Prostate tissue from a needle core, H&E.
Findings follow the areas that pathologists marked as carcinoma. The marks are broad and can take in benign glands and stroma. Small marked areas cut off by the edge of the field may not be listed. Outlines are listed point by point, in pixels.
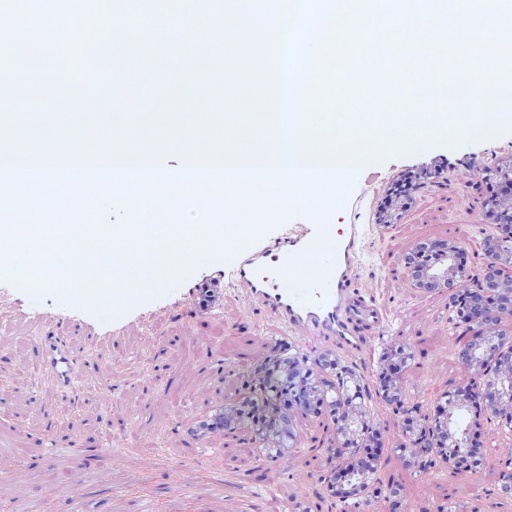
Prostatic adenocarcinoma, Gleason pattern 3 in about 60% of the tissue.
Pattern 3:
511,138 360,189 335,219 329,309 247,280 237,388 269,511 511,511